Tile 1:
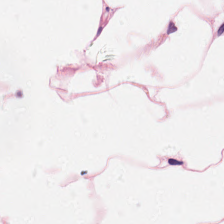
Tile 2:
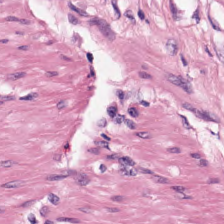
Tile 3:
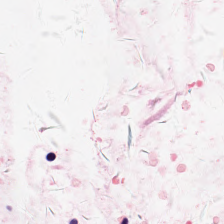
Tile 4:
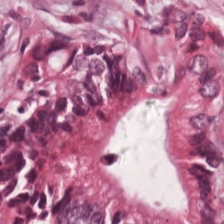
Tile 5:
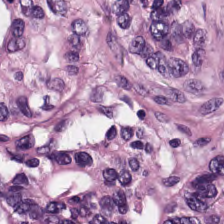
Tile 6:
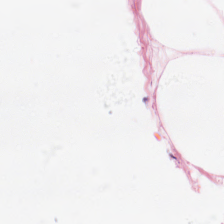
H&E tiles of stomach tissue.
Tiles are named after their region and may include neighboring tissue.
Tile 1: adipose tissue.
Tile 2: smooth muscle.
Tile 3: mucin.
Tile 4: tumor epithelium.
Tile 5: tumor epithelium.
Tile 6: adipose tissue.